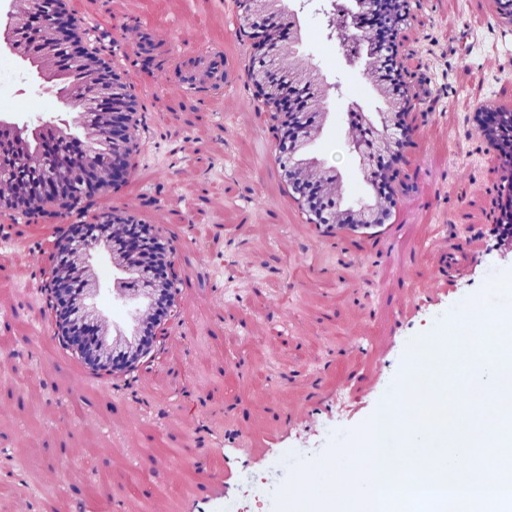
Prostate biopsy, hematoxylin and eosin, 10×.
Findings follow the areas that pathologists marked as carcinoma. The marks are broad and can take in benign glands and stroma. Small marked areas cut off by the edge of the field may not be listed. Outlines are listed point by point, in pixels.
No carcinoma. Benign prostate.